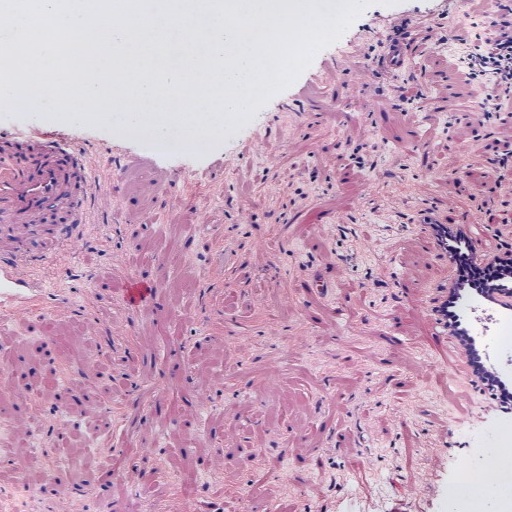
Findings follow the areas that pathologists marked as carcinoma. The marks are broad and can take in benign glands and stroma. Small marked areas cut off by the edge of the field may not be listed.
Prostate needle biopsy, H&E, 10×.
No carcinoma. Benign prostate.